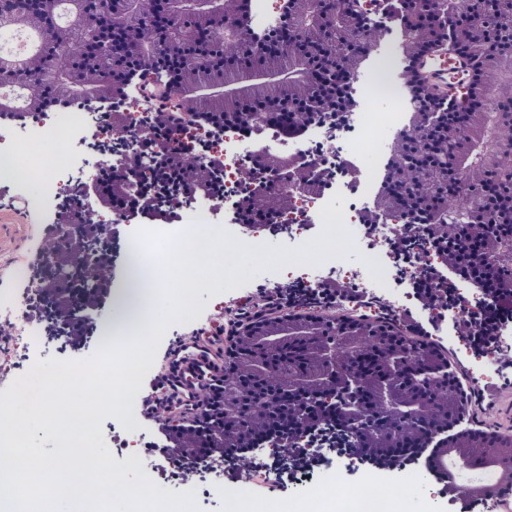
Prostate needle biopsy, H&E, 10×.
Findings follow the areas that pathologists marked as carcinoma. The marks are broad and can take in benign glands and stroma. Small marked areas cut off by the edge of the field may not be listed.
Adenocarcinoma, Gleason pattern 4 in about 80% of the tissue.
Cribriform glands are present.